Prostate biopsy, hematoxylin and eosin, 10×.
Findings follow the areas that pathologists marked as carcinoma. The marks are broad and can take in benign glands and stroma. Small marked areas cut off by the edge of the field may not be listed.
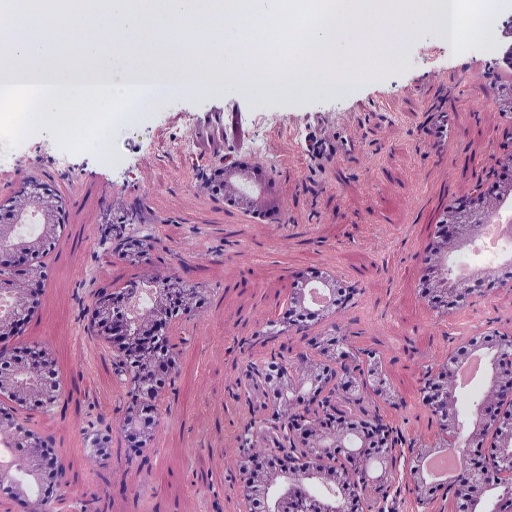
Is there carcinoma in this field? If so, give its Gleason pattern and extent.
Yes: prostatic adenocarcinoma, Gleason patterns 4 and 3.
Pattern 4 in about 50% and pattern 3 in about 10% of the tissue.
No cribriform glands.